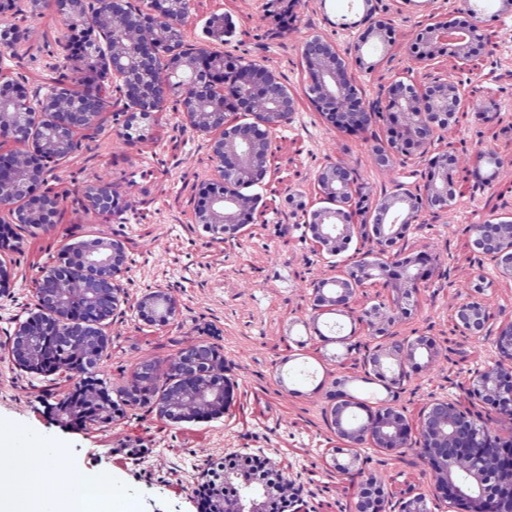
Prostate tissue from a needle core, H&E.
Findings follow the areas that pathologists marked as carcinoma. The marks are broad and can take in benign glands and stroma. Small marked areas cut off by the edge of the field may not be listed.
Adenocarcinoma, Gleason pattern 3 in about 50% of the tissue.